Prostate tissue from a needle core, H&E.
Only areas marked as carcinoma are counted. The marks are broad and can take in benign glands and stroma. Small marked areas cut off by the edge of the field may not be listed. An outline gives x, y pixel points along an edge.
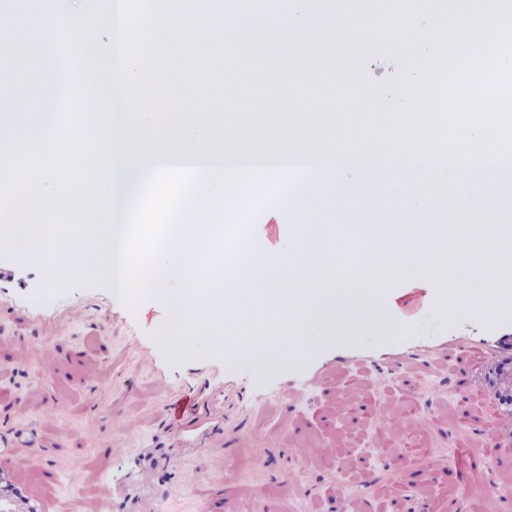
Adenocarcinoma of the prostate, Gleason pattern 4 in under 5% of the tissue.
Pattern 4:
(505, 334) (495, 338) (490, 345) (485, 389) (496, 408) (511, 411) (511, 334)